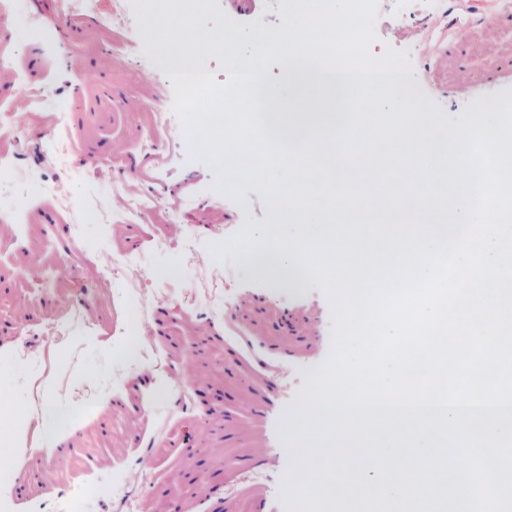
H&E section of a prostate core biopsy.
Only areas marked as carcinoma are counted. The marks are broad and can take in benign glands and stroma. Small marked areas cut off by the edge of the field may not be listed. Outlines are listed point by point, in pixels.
Benign prostatic tissue; no carcinoma.